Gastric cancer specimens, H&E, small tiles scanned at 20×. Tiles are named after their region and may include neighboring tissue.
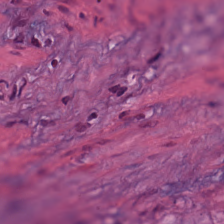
Tissue class: stroma.
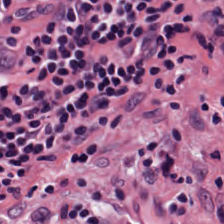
Tissue class: lymphocyte aggregate.